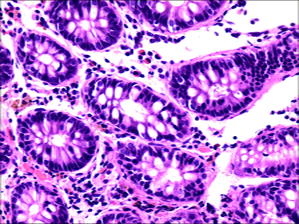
Colorectal mucosa, biopsy, H&E.
Findings: benign colorectal glands without dysplasia.